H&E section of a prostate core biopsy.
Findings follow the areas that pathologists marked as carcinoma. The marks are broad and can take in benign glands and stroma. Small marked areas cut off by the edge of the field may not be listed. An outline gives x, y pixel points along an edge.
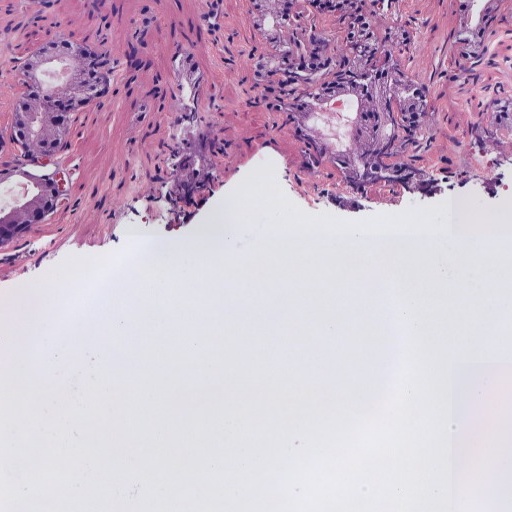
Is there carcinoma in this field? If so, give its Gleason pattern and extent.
Yes: prostatic adenocarcinoma, Gleason patterns 4 and 3.
Pattern 4 in about 50% and pattern 3 in about 15% of the tissue.
Pattern 4:
157,60 153,179 171,229 204,200 225,156 229,127 210,96 209,61 247,34 248,100 311,152 329,192 426,185 417,164 441,135 432,103 445,85 474,108 485,142 511,157 511,92 501,74 511,0 231,0 219,20 166,42
Pattern 3:
55,0 18,0 25,10 13,51 19,91 0,122 0,239 55,207 65,194 70,148 61,130 63,115 112,89 116,79 112,50 84,31 62,31